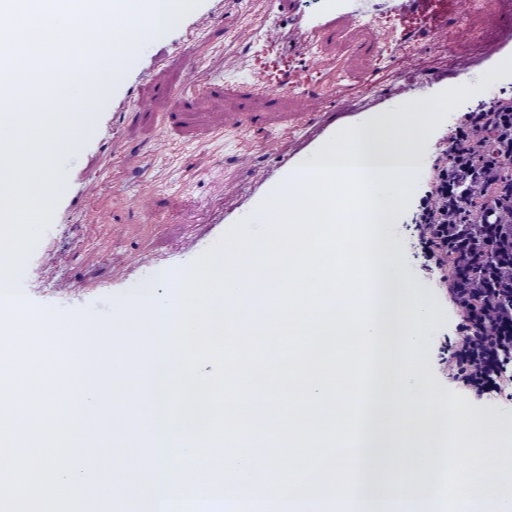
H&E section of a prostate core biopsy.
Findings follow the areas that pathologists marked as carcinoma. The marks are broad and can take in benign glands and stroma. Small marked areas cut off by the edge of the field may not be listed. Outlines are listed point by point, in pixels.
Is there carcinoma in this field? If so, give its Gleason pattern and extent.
Yes: prostatic adenocarcinoma, Gleason pattern 5.
Pattern 5 in about 25% of the tissue.
Pattern 5:
511,80 489,97 480,97 443,129 425,201 418,265 452,313 451,330 436,340 438,364 477,401 511,406